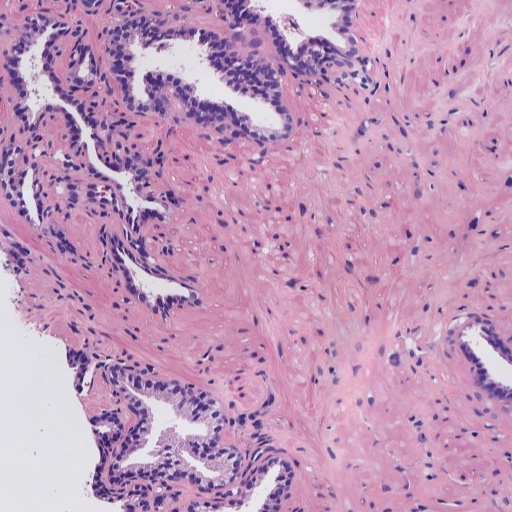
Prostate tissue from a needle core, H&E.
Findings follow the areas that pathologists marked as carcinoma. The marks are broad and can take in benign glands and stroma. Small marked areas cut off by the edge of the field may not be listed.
Benign prostatic tissue; no carcinoma.